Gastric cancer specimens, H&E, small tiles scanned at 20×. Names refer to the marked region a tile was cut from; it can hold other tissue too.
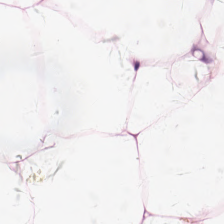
Tissue class: adipose tissue.
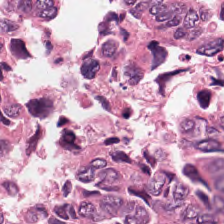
Tissue class: tumor epithelium.
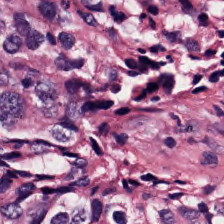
Tissue class: tumor epithelium.
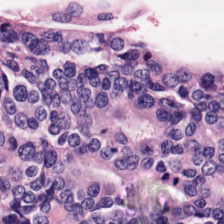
Tissue class: tumor epithelium.
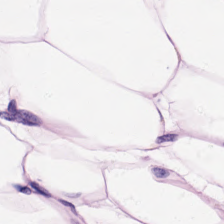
Tissue class: adipose tissue.
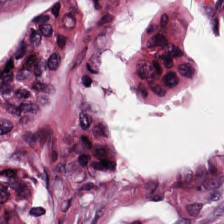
Tissue class: tumor epithelium.